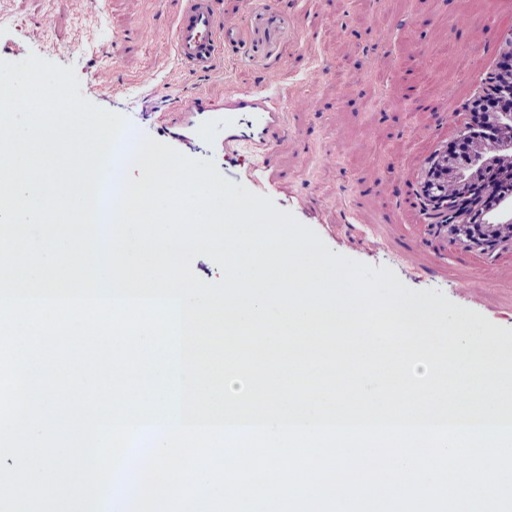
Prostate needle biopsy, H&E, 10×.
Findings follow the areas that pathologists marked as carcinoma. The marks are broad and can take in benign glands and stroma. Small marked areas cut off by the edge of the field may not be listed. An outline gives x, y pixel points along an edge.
Benign prostatic tissue; no carcinoma.